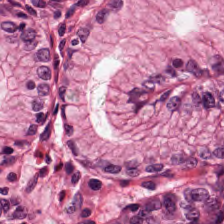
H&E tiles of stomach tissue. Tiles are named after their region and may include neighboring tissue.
Tissue class: normal gastric mucosa.
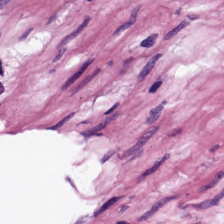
Tissue class: smooth muscle.
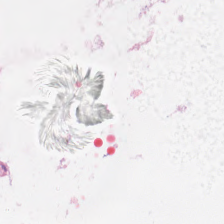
Tissue class: mucin.
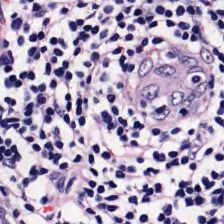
Tissue class: lymphocyte aggregate.